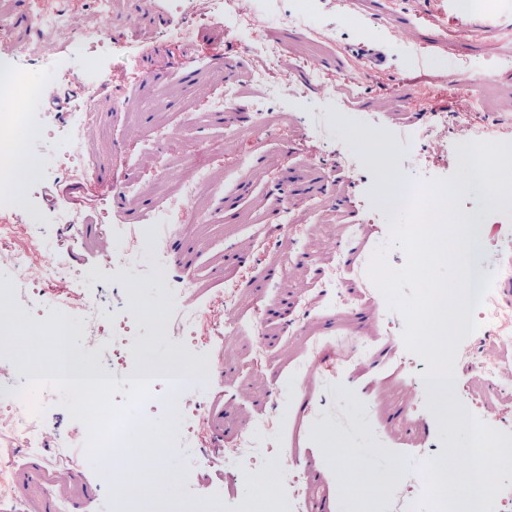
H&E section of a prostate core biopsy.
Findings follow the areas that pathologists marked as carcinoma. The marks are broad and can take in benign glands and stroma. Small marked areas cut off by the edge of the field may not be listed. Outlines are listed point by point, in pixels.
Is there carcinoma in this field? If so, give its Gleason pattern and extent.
No carcinoma. Benign prostate.